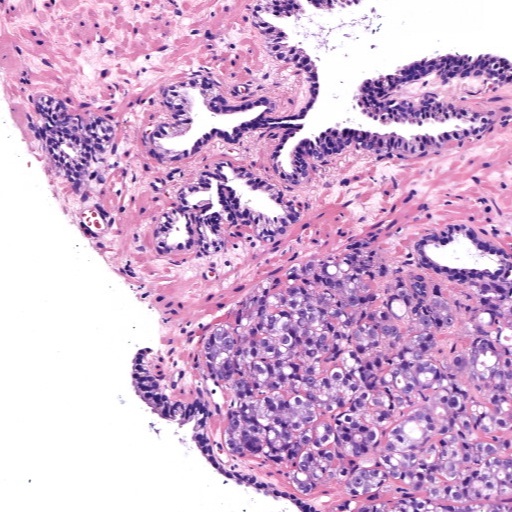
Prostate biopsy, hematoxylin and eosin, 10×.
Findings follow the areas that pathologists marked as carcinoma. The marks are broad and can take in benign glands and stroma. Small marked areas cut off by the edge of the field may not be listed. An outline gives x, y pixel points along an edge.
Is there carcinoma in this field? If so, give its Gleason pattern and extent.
Yes: adenocarcinoma of the prostate, Gleason pattern 4.
Pattern 4 in about 35% of the tissue.
Pattern 4:
(210, 324) (204, 359) (228, 386) (242, 459) (276, 459) (307, 496) (366, 490) (374, 511) (511, 511) (511, 309) (465, 306) (349, 239) (274, 269)